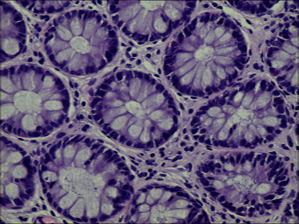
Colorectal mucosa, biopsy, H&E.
Findings: bland colorectal crypts without dysplasia.